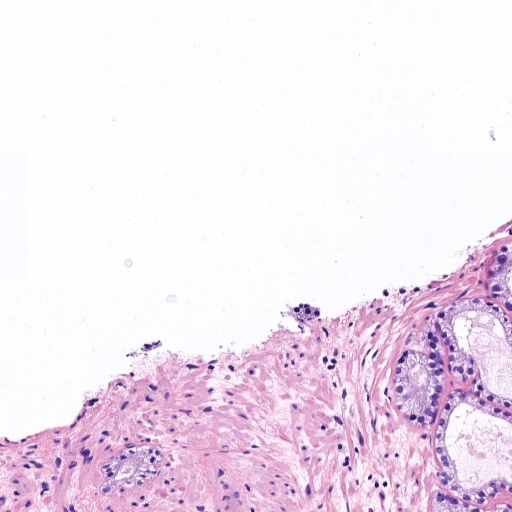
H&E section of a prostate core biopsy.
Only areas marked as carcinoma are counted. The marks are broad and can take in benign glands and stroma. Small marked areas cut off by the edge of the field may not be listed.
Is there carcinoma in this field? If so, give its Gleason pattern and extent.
Yes: adenocarcinoma, Gleason pattern 3.
Pattern 3 in about 25% of the tissue.